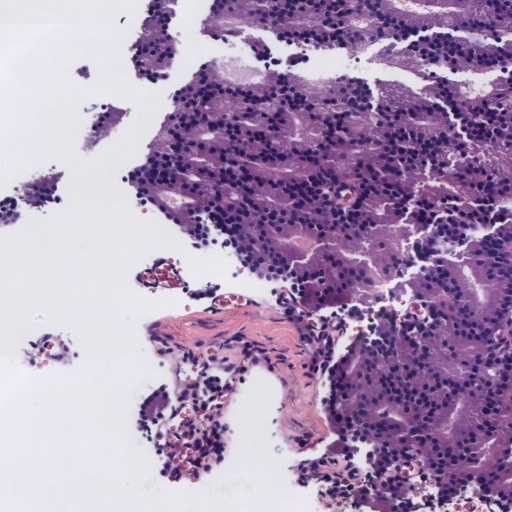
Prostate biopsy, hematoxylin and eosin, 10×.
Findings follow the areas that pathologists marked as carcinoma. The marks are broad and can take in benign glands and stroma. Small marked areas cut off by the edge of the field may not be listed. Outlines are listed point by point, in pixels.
Diagnosis: adenocarcinoma
Gleason pattern 4: about 70% of the tissue
Cribriform glands are present.
Pattern 4:
224,0 218,22 427,88 218,63 160,121 132,183 303,312 354,318 328,421 376,481 421,473 445,506 476,490 511,511 511,0